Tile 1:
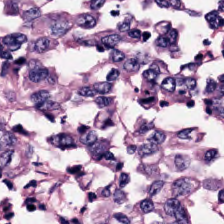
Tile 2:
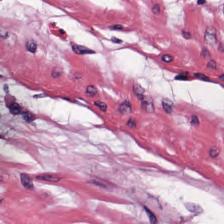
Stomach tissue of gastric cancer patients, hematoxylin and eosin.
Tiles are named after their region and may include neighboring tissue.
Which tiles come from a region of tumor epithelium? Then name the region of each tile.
Tile 1.
Tile 1: tumor epithelium.
Tile 2: muscle.